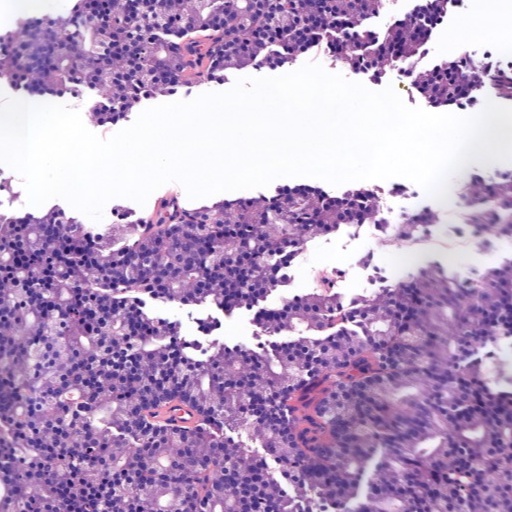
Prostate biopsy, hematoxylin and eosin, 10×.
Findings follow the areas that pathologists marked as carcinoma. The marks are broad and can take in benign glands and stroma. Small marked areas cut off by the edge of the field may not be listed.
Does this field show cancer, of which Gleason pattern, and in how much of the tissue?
Yes: adenocarcinoma of the prostate, Gleason pattern 4.
Pattern 4 in about 35% of the tissue.
There is a cribriform component.